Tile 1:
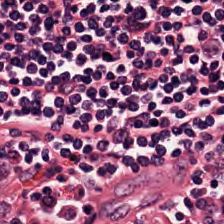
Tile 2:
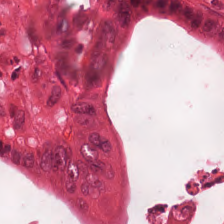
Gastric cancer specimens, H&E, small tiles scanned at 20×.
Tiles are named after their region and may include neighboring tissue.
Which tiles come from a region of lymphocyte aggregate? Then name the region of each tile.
Tile 1.
Tile 1: lymphocyte aggregate.
Tile 2: tumor epithelium.